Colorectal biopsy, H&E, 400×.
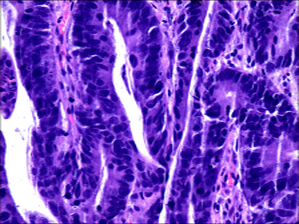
Impression: colorectal adenocarcinoma.